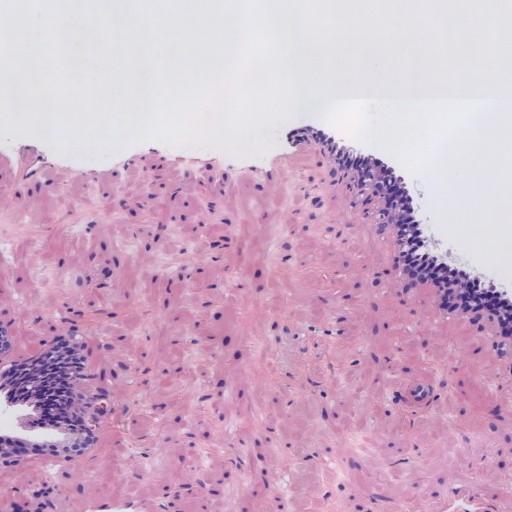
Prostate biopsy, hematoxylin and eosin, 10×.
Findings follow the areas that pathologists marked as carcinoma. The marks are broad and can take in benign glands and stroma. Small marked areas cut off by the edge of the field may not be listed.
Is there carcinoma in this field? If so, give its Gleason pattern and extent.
No carcinoma. Benign prostate.